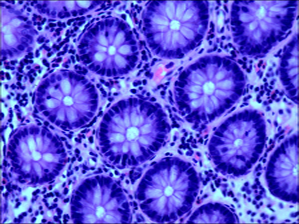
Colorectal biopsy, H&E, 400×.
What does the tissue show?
Bland colorectal crypts without dysplasia.